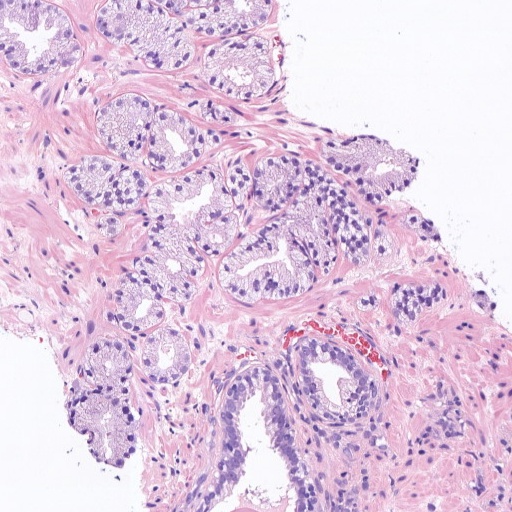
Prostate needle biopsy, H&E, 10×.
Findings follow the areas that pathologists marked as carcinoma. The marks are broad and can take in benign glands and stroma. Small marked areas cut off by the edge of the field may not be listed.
Adenocarcinoma of the prostate, Gleason pattern 3 in about 55% of the tissue.